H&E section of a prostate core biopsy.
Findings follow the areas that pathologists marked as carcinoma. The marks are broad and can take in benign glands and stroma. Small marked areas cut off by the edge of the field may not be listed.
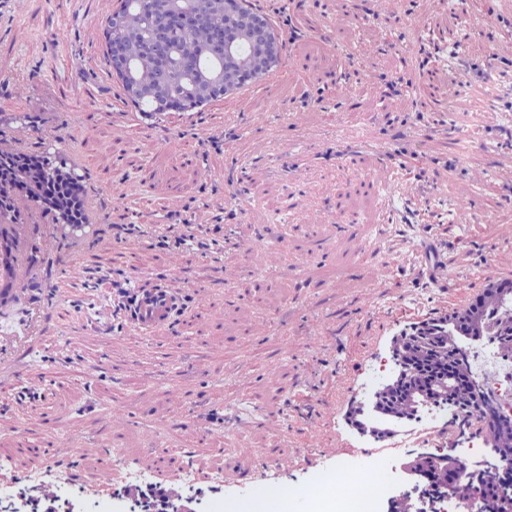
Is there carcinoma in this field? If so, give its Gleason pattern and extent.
Yes: adenocarcinoma, Gleason pattern 4.
Pattern 4 in about 20% of the tissue.
There is a cribriform component.